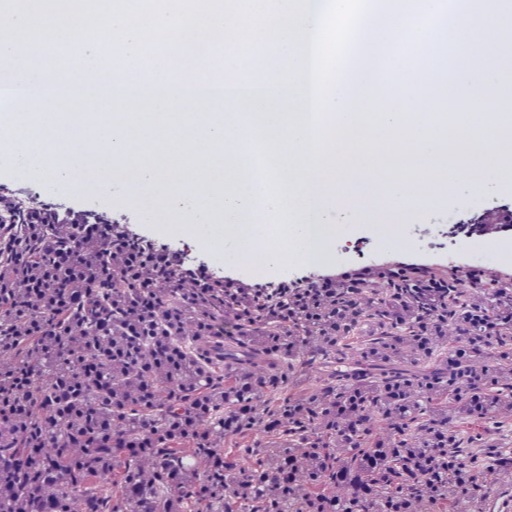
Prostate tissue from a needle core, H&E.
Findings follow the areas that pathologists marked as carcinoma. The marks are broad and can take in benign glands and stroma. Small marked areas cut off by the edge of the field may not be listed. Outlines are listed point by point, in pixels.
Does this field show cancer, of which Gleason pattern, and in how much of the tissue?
Yes: adenocarcinoma, Gleason pattern 5.
Pattern 5 in about 85% of the tissue.
Pattern 5:
(0, 223) (0, 511) (511, 511) (511, 312) (201, 303)